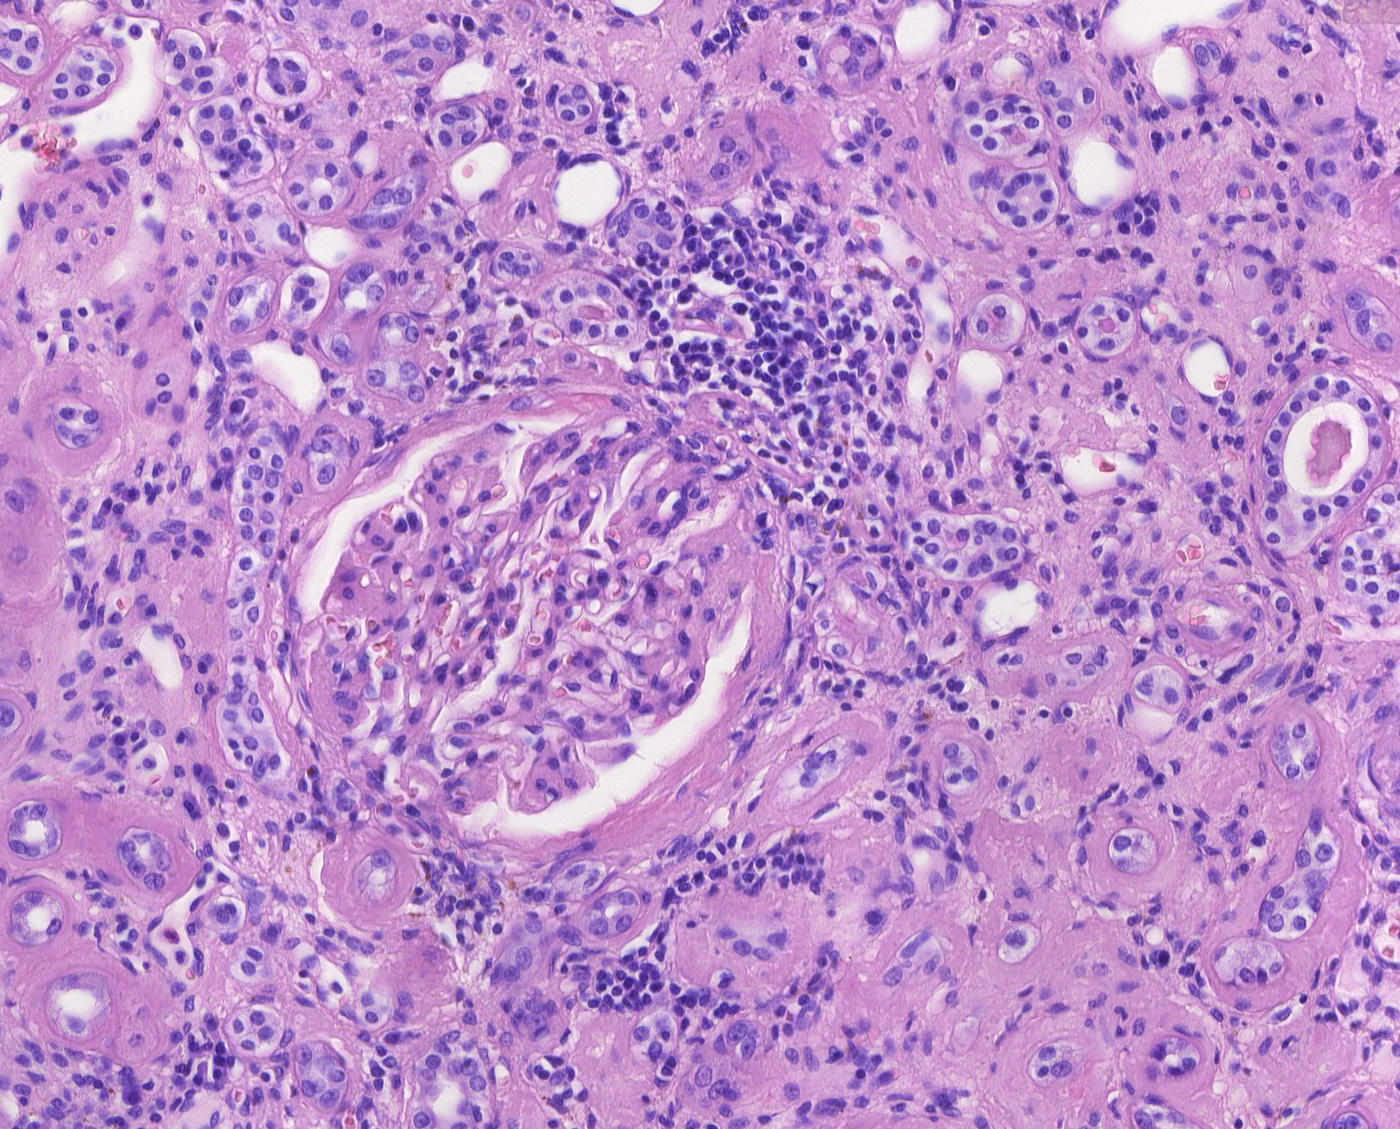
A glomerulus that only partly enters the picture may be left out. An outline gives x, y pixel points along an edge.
Renal histology, H&E.
One normal glomerulus.
Normal:
- (722, 463) (620, 393) (542, 389) (446, 410) (294, 535) (265, 667) (331, 813) (384, 838) (575, 856) (665, 811) (789, 625) (772, 519)